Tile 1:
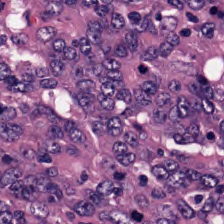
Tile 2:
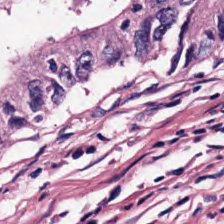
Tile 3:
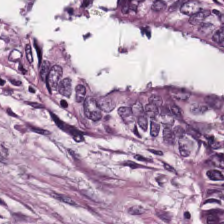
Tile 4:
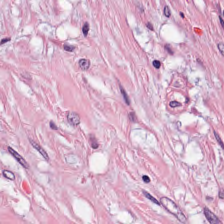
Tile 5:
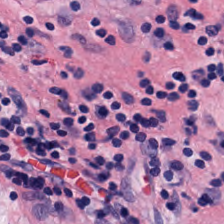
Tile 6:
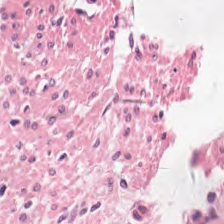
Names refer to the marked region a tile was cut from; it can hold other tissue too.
Tiles from H&E slides of gastric cancer.
Tile 1: tumor epithelium.
Tile 2: stroma.
Tile 3: tumor epithelium.
Tile 4: stroma.
Tile 5: lymphocyte aggregate.
Tile 6: debris.